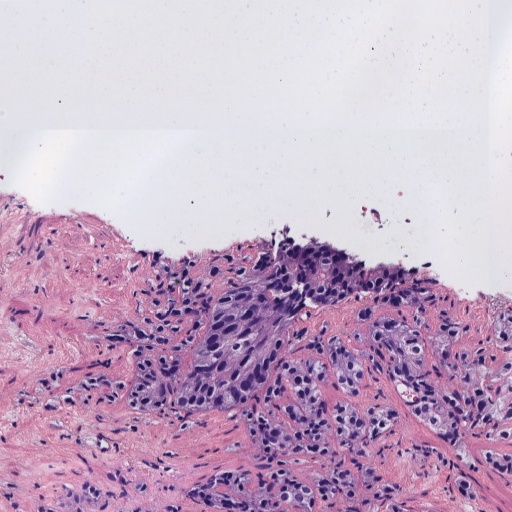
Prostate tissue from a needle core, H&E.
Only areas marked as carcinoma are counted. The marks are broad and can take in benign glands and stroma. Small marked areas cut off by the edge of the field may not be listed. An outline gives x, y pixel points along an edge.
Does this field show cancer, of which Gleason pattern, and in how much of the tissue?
Yes: adenocarcinoma of the prostate, Gleason pattern 5.
Pattern 5 in about 70% of the tissue.
Pattern 5:
(511, 305) (488, 311) (486, 330) (465, 340) (446, 307) (424, 321) (443, 289) (435, 271) (374, 271) (327, 246) (267, 248) (256, 253) (248, 278) (206, 294) (188, 263) (158, 264) (137, 292) (140, 305) (154, 305) (146, 321) (87, 339) (87, 348) (130, 350) (130, 375) (66, 388) (111, 359) (80, 361) (24, 392) (0, 416) (0, 442) (29, 420) (62, 443) (110, 452) (106, 479) (55, 483) (54, 500) (37, 508) (2, 491) (7, 511) (105, 511) (126, 499) (127, 511) (163, 511) (157, 501) (177, 493) (176, 482) (149, 489) (145, 482) (171, 472) (182, 459) (180, 448) (139, 461) (133, 474) (122, 467) (119, 440) (161, 422) (169, 424) (168, 438) (195, 426) (195, 413) (240, 426) (239, 442) (218, 454) (238, 454) (250, 444) (251, 458) (187, 488) (185, 500) (195, 507) (424, 511) (380, 469) (383, 450) (418, 481) (426, 475) (420, 459) (446, 471) (461, 507) (487, 511) (491, 505) (475, 468) (511, 492) (511, 453) (474, 452) (480, 445) (511, 443) (511, 431) (490, 434) (511, 423)